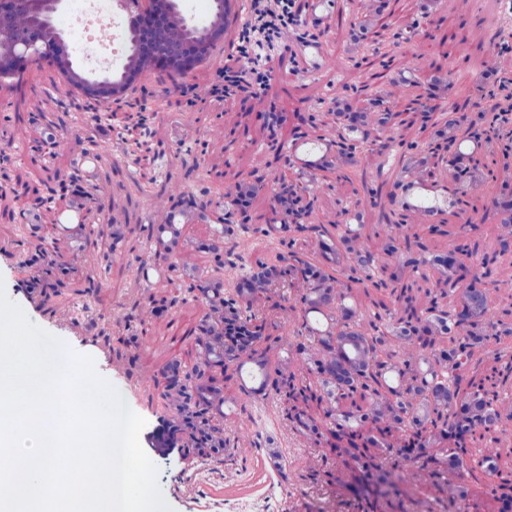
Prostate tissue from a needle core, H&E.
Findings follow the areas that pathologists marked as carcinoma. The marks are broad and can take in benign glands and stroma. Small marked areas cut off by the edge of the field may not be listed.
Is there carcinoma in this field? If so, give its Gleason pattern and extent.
Yes: adenocarcinoma, Gleason pattern 4.
Pattern 4 in nearly all of the tissue.